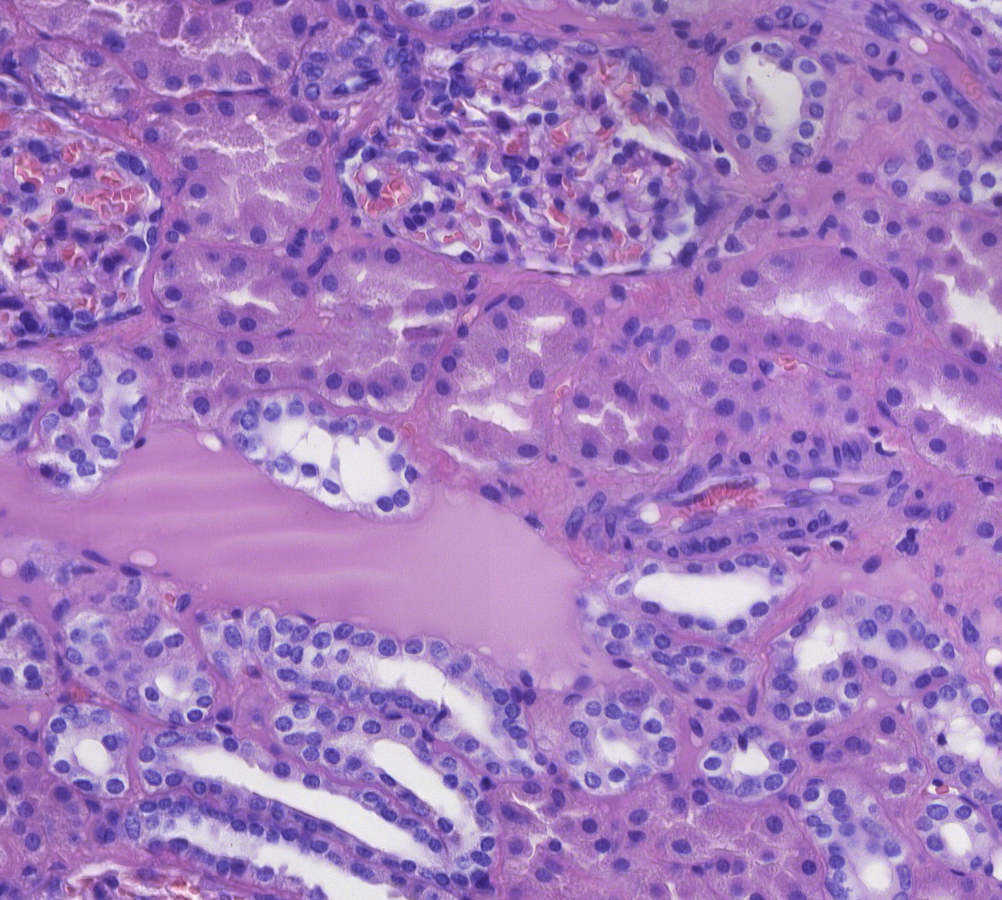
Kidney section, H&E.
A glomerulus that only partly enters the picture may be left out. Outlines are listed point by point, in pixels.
One non-sclerosed glomerulus.
Non-sclerosed:
- (2, 77) (0, 364) (128, 321) (158, 258) (164, 200) (126, 135) (71, 95) (cut by the edge)